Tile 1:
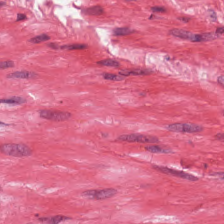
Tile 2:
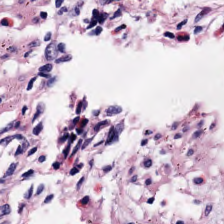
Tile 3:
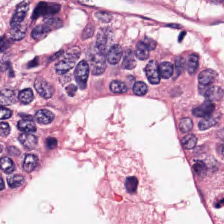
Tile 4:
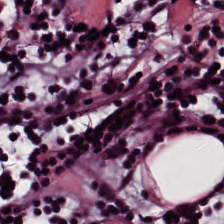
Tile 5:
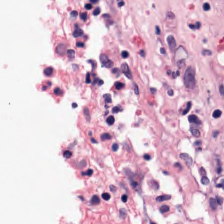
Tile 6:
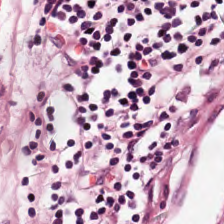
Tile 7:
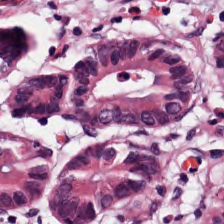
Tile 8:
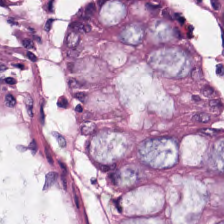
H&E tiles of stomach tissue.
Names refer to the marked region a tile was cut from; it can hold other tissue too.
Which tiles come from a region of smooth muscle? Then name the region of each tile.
Tile 1.
Tile 1: smooth muscle.
Tile 2: stroma.
Tile 3: tumor epithelium.
Tile 4: lymphocyte aggregate.
Tile 5: debris.
Tile 6: lymphocyte aggregate.
Tile 7: tumor epithelium.
Tile 8: normal gastric mucosa.